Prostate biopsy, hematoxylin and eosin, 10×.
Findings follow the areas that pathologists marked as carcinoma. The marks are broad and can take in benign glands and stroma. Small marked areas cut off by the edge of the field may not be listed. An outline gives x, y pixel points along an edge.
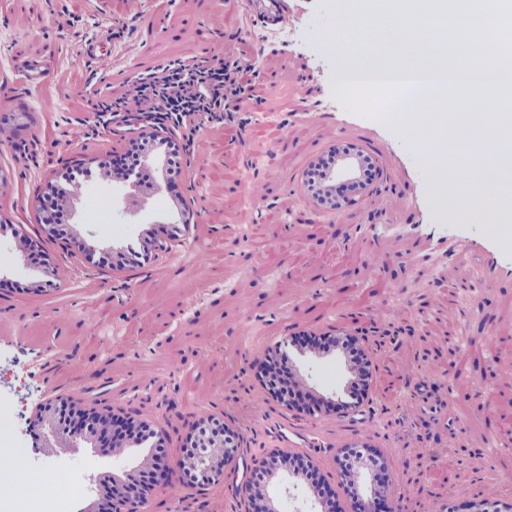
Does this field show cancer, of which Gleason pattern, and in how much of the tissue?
No carcinoma. Benign prostate.